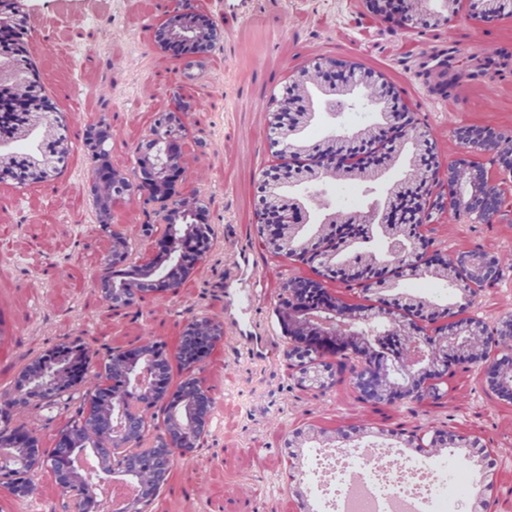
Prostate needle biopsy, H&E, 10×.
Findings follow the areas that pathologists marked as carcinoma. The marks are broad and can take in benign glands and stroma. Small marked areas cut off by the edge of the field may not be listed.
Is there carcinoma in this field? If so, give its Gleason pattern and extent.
Yes: adenocarcinoma, Gleason pattern 3.
Pattern 3 in about 35% of the tissue.